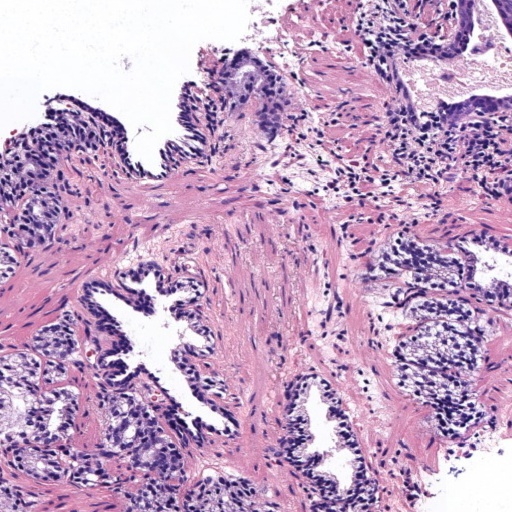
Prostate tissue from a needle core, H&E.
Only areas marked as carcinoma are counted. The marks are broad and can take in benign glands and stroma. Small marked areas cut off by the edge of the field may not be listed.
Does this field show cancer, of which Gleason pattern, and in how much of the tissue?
Yes: prostatic adenocarcinoma, Gleason pattern 4.
Pattern 4 in about 15% of the tissue.